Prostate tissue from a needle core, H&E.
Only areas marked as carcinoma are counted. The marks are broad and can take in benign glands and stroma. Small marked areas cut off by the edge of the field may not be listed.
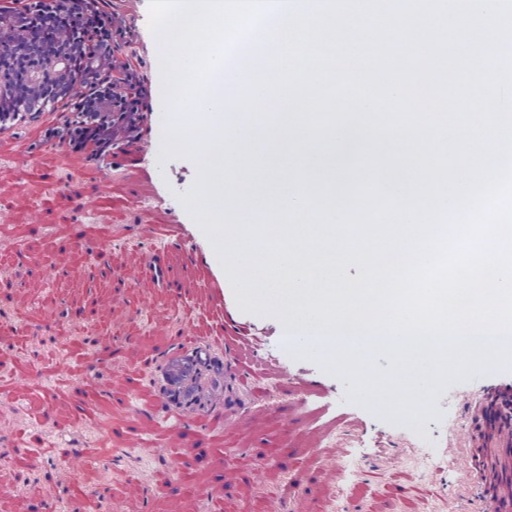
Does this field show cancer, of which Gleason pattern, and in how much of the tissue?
Yes: adenocarcinoma, Gleason pattern 4.
Pattern 4 in about 20% of the tissue.
Cribriform pattern: absent.